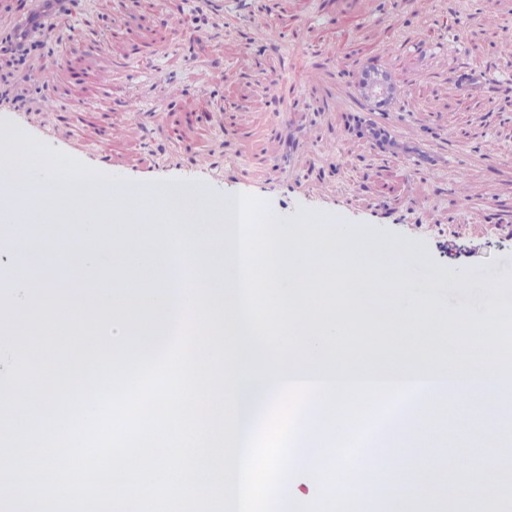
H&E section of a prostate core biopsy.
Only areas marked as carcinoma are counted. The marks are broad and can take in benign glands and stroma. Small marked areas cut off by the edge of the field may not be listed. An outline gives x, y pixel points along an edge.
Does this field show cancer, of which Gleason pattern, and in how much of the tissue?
Yes: prostatic adenocarcinoma, Gleason pattern 3.
Pattern 3 in under 5% of the tissue.
Pattern 3:
(366, 60) (360, 66) (356, 84) (354, 85) (354, 95) (360, 102) (367, 102) (373, 107) (375, 106) (378, 110) (381, 109) (383, 111) (378, 115) (380, 115) (389, 107) (389, 103) (398, 93) (400, 83) (399, 80) (387, 70) (383, 70)